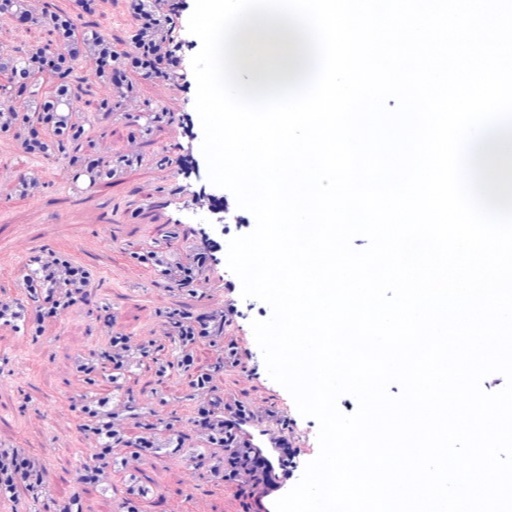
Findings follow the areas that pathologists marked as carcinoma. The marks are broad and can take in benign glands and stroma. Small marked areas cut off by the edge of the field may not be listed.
Prostate needle biopsy, H&E, 10×.
Adenocarcinoma, Gleason pattern 5 in under 5% of the tissue.